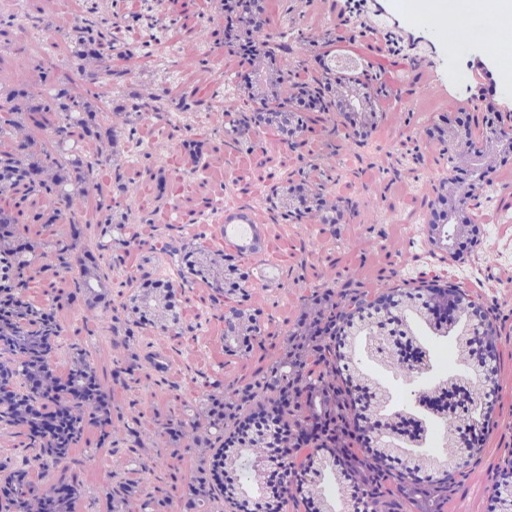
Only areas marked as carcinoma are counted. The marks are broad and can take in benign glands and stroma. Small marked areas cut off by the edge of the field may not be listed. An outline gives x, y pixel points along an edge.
Prostate tissue from a needle core, H&E.
Adenocarcinoma, Gleason pattern 4 in about 55% of the tissue.
Pattern 4:
511,117 489,98 480,99 479,117 456,103 414,108 408,84 389,61 369,55 370,44 350,34 291,34 278,0 216,0 216,48 240,64 239,91 250,105 245,119 221,121 224,138 234,143 256,131 313,173 274,179 258,215 231,209 201,229 163,228 157,221 171,202 169,171 179,165 200,176 214,155 210,136 171,116 171,84 112,86 137,75 137,61 114,51 95,25 71,23 64,52 75,81 63,86 60,72 45,67 1,104 0,197 16,204 12,222 40,227 49,260 40,275 53,278 46,316 70,331 74,366 60,375 38,356 0,361 0,511 230,511 205,467 245,407 272,394 289,420 302,413 327,426 341,416 328,378 306,368 324,317 296,312 273,323 266,313 289,295 281,284 287,267 260,237 265,223 312,222 334,257 351,259 344,220 361,214 360,205 346,195 327,201 343,171 320,149 348,138 356,150 379,119 393,117 450,161 413,210 426,217 431,257 450,269 469,267 481,243 471,196 511,162
449,490 442,489 430,482 415,484 408,492 389,497 386,500 387,511 449,511 451,508